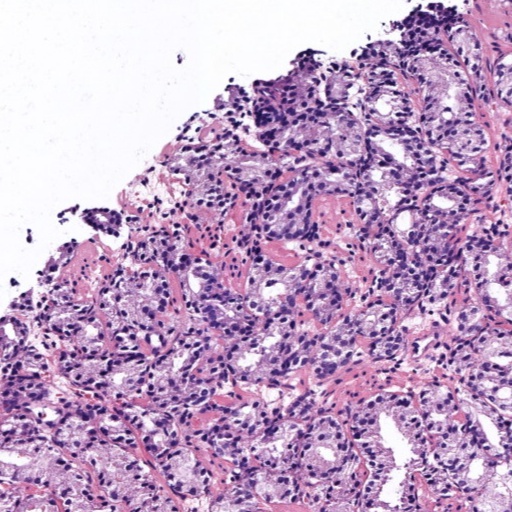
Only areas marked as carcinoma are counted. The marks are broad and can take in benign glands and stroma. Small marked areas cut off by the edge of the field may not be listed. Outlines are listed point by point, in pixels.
Prostate tissue from a needle core, H&E.
Adenocarcinoma, Gleason pattern 4 in nearly all of the tissue.
Pattern 4:
511,0 229,99 0,318 0,511 511,511